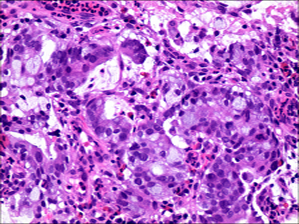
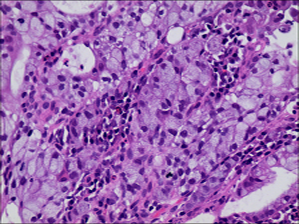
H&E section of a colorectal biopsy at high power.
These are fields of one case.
Impression: colorectal adenocarcinoma.